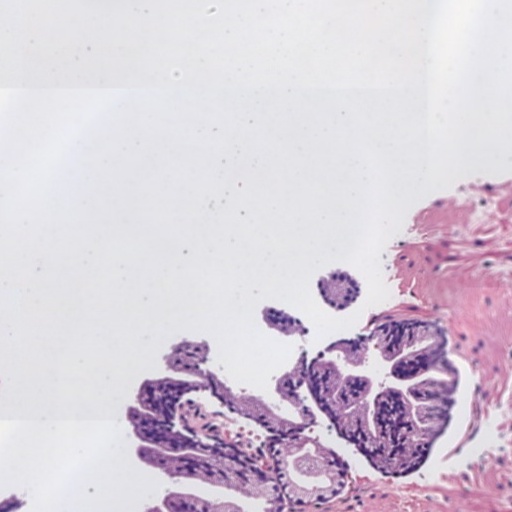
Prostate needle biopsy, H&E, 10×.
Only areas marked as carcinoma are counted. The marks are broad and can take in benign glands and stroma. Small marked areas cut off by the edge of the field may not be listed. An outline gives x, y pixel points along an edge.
Benign prostatic tissue; no carcinoma.